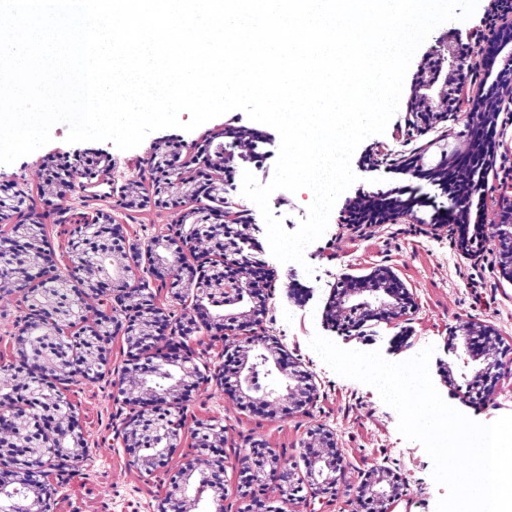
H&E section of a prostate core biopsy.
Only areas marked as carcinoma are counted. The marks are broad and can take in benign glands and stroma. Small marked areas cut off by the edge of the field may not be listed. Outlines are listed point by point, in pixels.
Prostatic adenocarcinoma, Gleason pattern 4 in about 50% of the tissue.
No cribriform glands.
Pattern 4:
(181, 137) (122, 161) (58, 150) (0, 178) (0, 511) (59, 511) (59, 479) (89, 468) (78, 378) (117, 381) (113, 460) (137, 482) (170, 468) (165, 511) (316, 511) (348, 477) (330, 423) (242, 439) (222, 419) (190, 421) (215, 380) (200, 340) (274, 315) (256, 244) (206, 206) (220, 183) (187, 166)